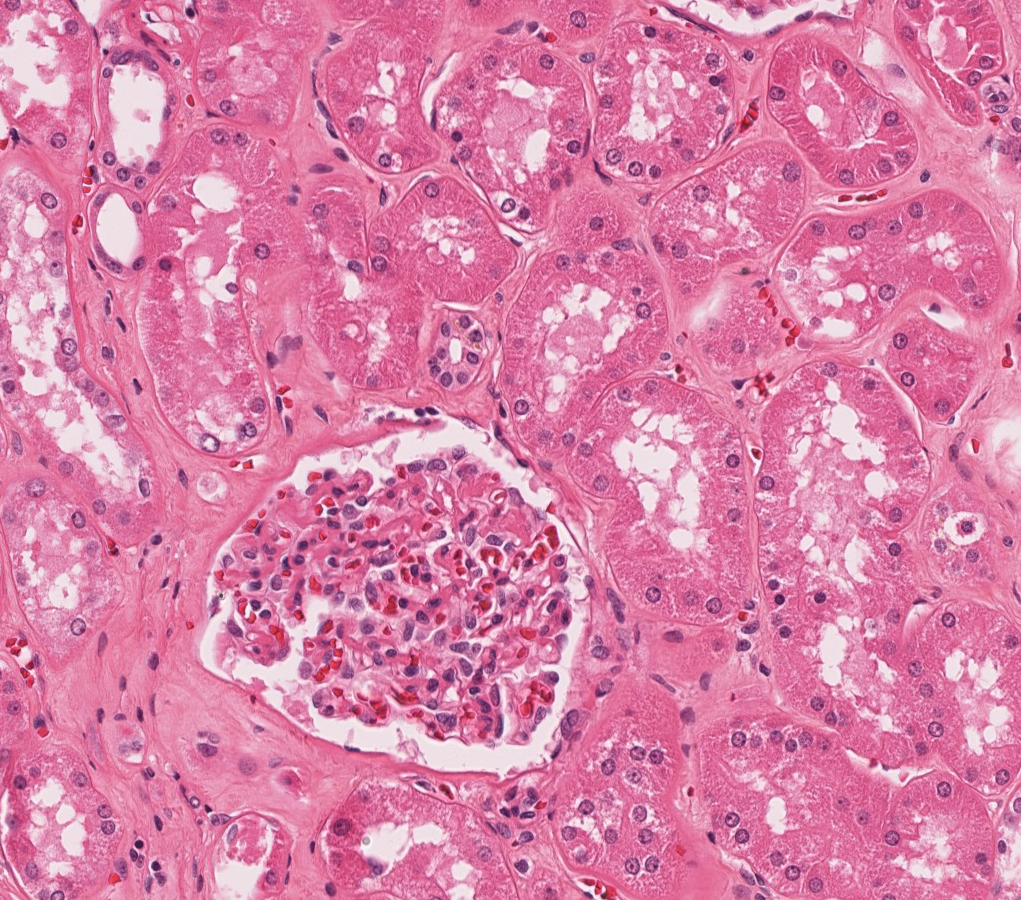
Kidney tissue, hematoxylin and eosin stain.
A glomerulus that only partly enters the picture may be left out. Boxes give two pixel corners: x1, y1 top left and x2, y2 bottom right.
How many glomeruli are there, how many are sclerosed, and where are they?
One normal glomerulus.
Normal:
- x1=181 y1=413 x2=608 y2=799